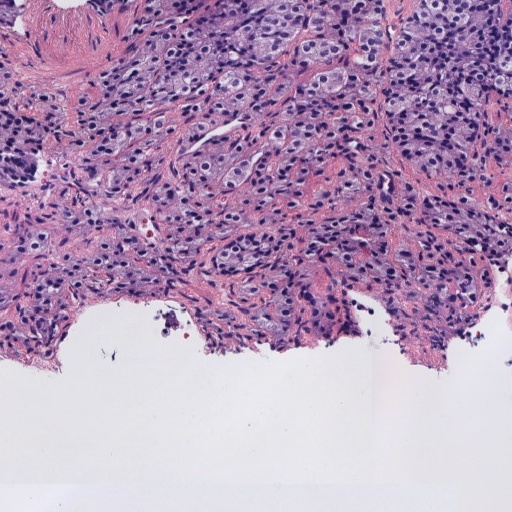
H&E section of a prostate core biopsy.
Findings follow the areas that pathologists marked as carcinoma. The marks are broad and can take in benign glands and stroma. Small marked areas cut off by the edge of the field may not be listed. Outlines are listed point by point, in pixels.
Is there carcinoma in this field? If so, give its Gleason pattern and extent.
Yes: prostatic adenocarcinoma, Gleason pattern 5.
Pattern 5 in nearly all of the tissue.
Pattern 5:
(0, 0) (5, 352) (52, 356) (90, 296) (173, 300) (234, 352) (364, 278) (430, 361) (511, 268) (511, 0)